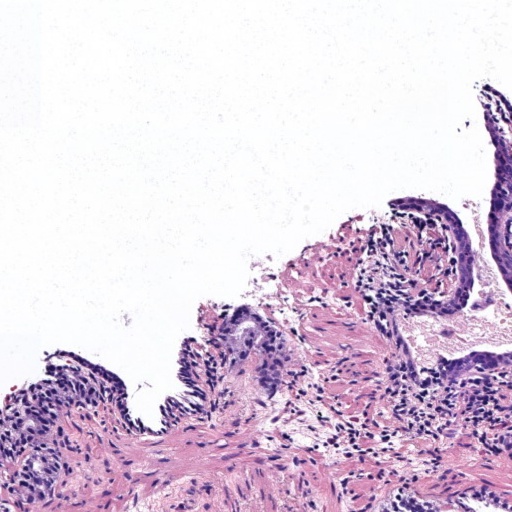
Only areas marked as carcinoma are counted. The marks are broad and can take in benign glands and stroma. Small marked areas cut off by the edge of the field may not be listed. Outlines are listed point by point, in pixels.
Prostate tissue from a needle core, H&E.
Prostatic adenocarcinoma, Gleason pattern 4 in about 10% of the tissue.
Pattern 4:
(76, 368) (61, 363) (45, 364) (41, 372) (50, 379) (23, 385) (3, 396) (4, 407) (0, 408) (0, 511) (22, 511) (22, 508) (38, 507) (51, 499) (60, 479) (62, 461) (44, 439) (45, 435) (52, 429) (60, 411) (75, 406) (93, 411) (101, 406) (99, 385)